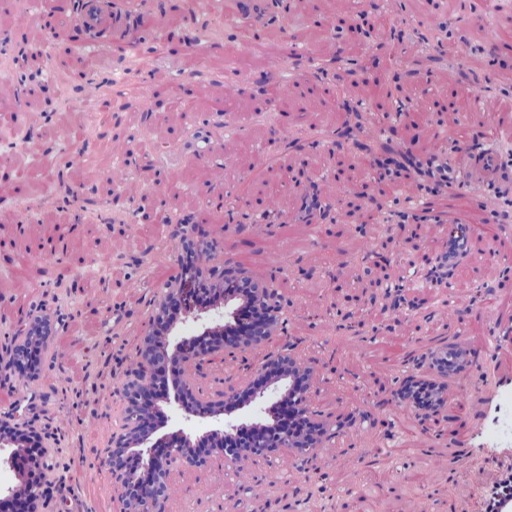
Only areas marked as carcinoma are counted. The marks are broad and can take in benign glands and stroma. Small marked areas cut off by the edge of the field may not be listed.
Prostate tissue from a needle core, H&E.
No carcinoma. Benign prostate.